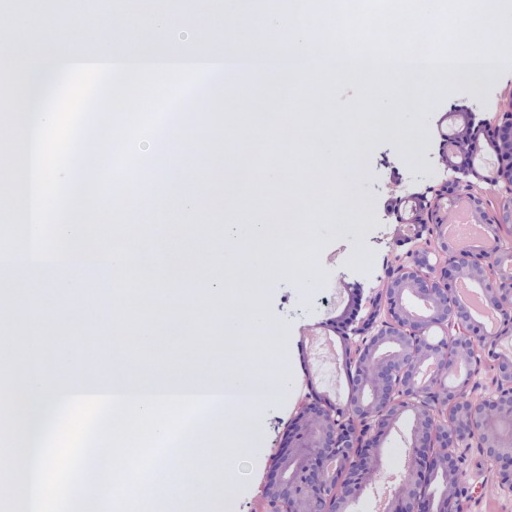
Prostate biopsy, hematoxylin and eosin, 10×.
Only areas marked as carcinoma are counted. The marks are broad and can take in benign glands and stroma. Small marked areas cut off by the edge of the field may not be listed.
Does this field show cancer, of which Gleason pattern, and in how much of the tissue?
Yes: adenocarcinoma, Gleason pattern 3.
Pattern 3 in nearly all of the tissue.